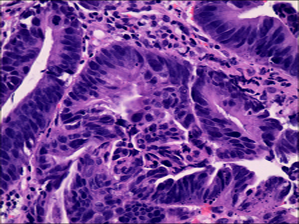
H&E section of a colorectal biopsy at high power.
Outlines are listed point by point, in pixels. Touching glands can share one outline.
This is adenocarcinoma.
Tumor:
(23, 11) (31, 23) (17, 24) (0, 57) (0, 194) (20, 180) (30, 143) (73, 79) (40, 149) (22, 223) (43, 223) (75, 160) (64, 191) (70, 223) (190, 223) (190, 204) (298, 223) (298, 131) (270, 118) (257, 93) (139, 42) (111, 44) (77, 73) (77, 12) (107, 0) (40, 0)
(195, 0) (192, 19) (223, 49) (239, 56) (267, 56) (272, 65) (298, 78) (298, 11) (286, 0)